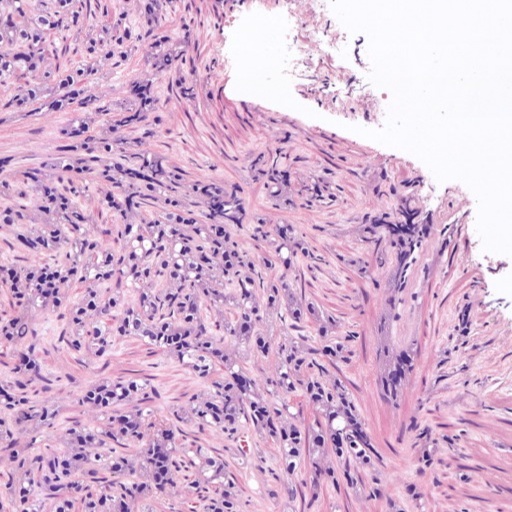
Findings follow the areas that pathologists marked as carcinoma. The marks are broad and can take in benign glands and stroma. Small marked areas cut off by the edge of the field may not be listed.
H&E section of a prostate core biopsy.
Prostatic adenocarcinoma, Gleason pattern 5 in about 85% of the tissue.